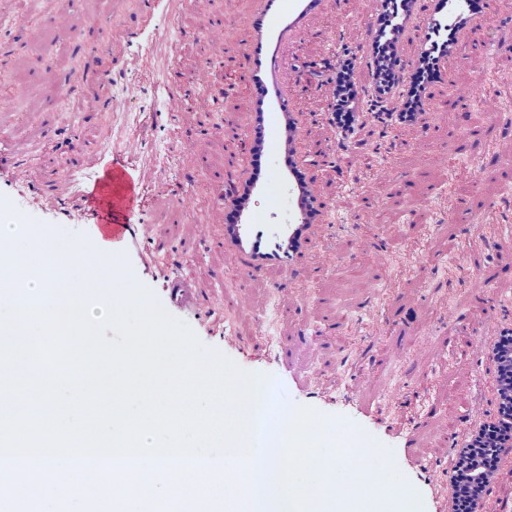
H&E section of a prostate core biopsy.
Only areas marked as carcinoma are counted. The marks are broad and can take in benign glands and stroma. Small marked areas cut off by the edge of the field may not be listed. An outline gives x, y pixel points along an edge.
No carcinoma. Benign prostate.